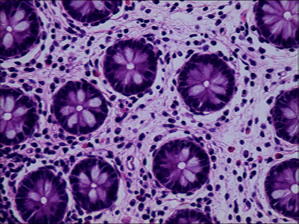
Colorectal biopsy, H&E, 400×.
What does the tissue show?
Benign colorectal glands without dysplasia.